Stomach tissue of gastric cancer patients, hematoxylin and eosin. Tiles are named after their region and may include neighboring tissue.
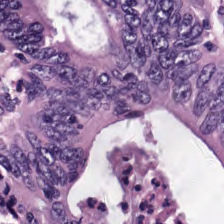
Region of tumor epithelium.
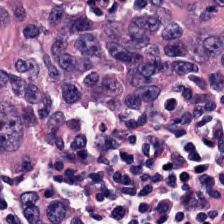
Region of tumor epithelium.
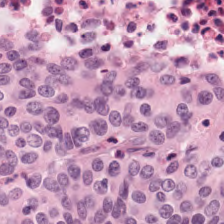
Region of tumor epithelium.
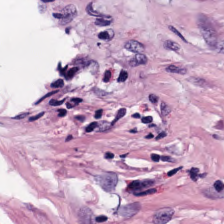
Region of stroma.